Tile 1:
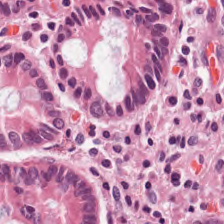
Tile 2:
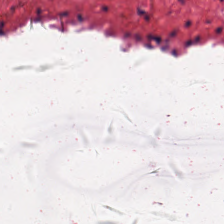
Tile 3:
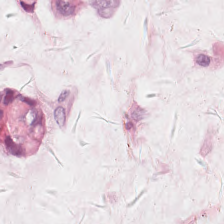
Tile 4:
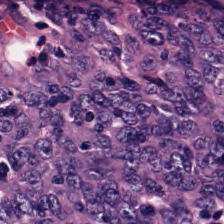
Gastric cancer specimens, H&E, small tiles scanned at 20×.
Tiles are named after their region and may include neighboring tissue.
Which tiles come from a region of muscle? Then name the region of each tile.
None of them.
Tile 1: normal mucosa.
Tile 2: mucus.
Tile 3: mucus.
Tile 4: tumor epithelium.